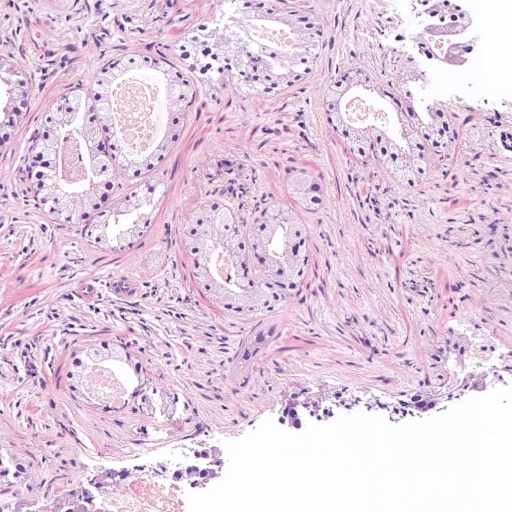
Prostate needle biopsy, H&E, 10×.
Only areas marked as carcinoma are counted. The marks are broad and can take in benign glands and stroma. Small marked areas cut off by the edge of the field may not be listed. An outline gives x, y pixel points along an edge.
Diagnosis: prostatic adenocarcinoma
Gleason pattern 3: about 75% of the tissue
Pattern 3:
(304, 2) (0, 0) (0, 511) (181, 495) (431, 191) (418, 112)